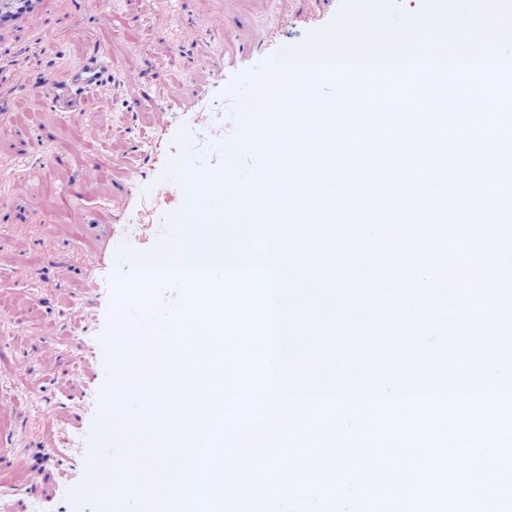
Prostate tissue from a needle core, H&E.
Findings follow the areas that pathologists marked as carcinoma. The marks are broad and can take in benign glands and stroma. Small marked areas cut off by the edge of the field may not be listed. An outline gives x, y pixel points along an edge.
Benign prostatic tissue; no carcinoma.